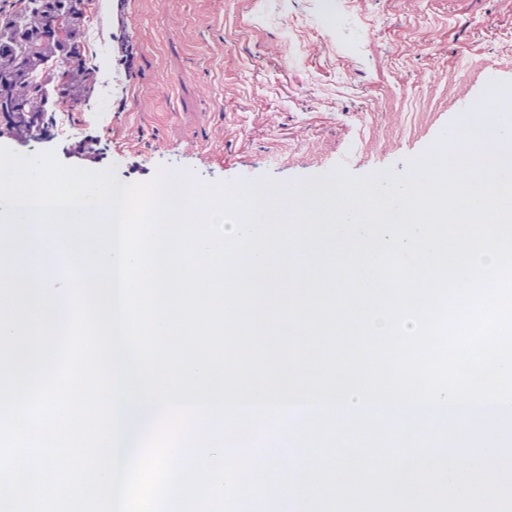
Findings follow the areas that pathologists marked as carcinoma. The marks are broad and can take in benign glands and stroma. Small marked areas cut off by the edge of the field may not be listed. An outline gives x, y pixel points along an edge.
Prostate biopsy, hematoxylin and eosin, 10×.
Diagnosis: adenocarcinoma of the prostate
Gleason pattern 5: about 10% of the tissue
Pattern 5:
(0, 0) (0, 131) (34, 131) (46, 121) (69, 122) (69, 50) (61, 49) (61, 0)